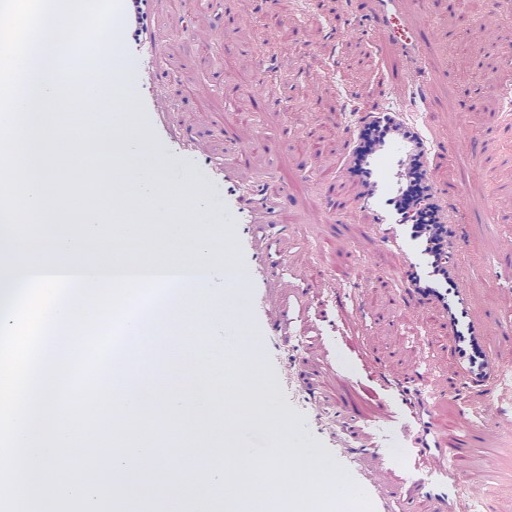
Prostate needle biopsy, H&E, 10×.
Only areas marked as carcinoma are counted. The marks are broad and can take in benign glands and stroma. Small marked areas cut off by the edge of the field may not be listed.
Benign prostatic tissue; no carcinoma.